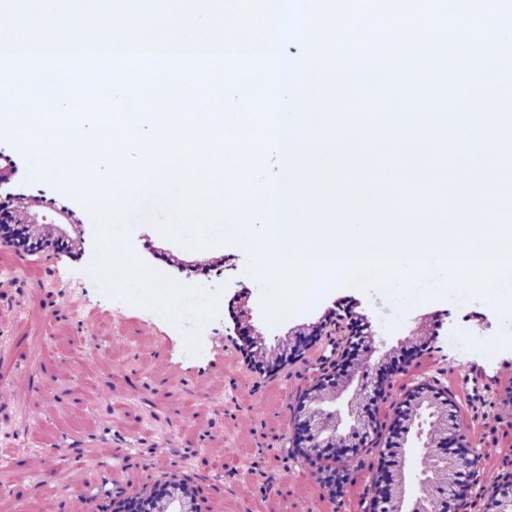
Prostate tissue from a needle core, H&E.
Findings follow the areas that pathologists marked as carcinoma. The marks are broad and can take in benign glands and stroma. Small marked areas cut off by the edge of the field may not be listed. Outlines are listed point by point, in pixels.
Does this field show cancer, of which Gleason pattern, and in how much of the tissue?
Benign prostatic tissue; no carcinoma.